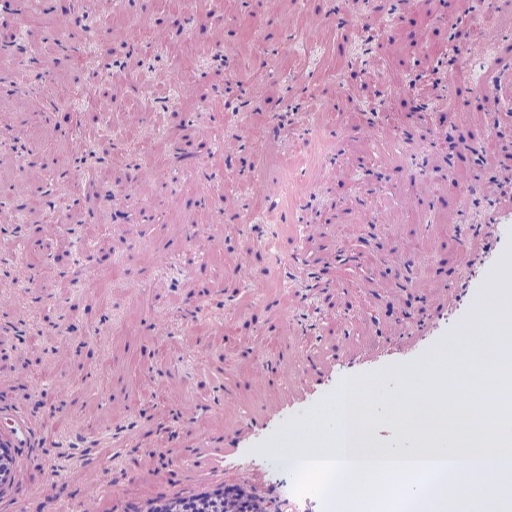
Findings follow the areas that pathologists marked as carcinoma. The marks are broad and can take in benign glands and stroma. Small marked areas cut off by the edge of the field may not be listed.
Prostate biopsy, hematoxylin and eosin, 10×.
No carcinoma. Benign prostate.